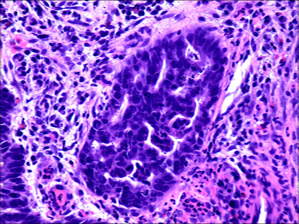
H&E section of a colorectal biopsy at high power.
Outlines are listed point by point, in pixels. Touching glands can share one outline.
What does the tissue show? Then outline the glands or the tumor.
Adenocarcinoma.
Tumor epithelium:
0,89 0,223 40,223 38,215 29,214 19,177 24,171 23,148 12,148 5,140 9,126 5,115 15,104 13,96
204,30 188,34 187,46 159,40 118,75 115,97 80,152 96,194 117,191 126,206 148,204 174,184 165,169 181,172 184,155 201,145 225,60